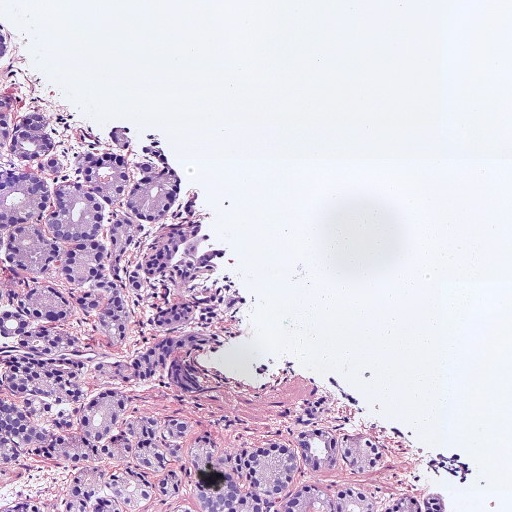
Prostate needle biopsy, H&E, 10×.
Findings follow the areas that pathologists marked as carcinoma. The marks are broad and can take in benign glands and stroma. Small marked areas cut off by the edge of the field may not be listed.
Prostatic adenocarcinoma, Gleason pattern 3 in about 40% of the tissue.